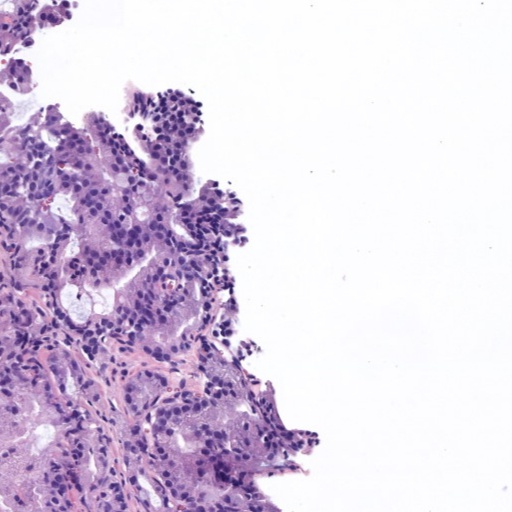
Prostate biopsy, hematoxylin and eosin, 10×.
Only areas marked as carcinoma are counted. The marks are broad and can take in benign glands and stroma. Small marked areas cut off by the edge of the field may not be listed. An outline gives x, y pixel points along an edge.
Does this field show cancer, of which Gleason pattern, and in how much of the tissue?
Yes: prostatic adenocarcinoma, Gleason pattern 4.
Pattern 4 in about 90% of the tissue.
No cribriform glands.
Pattern 4:
0,0 0,511 253,511 271,433 224,227 178,153 18,113 25,0